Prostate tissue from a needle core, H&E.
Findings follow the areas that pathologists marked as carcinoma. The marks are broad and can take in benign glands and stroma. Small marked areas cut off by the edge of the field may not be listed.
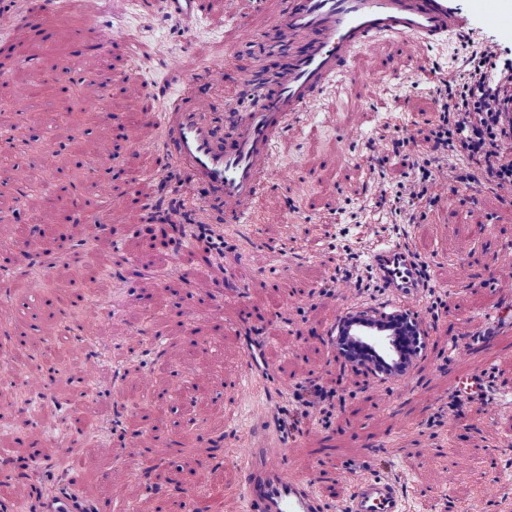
Benign prostatic tissue; no carcinoma.